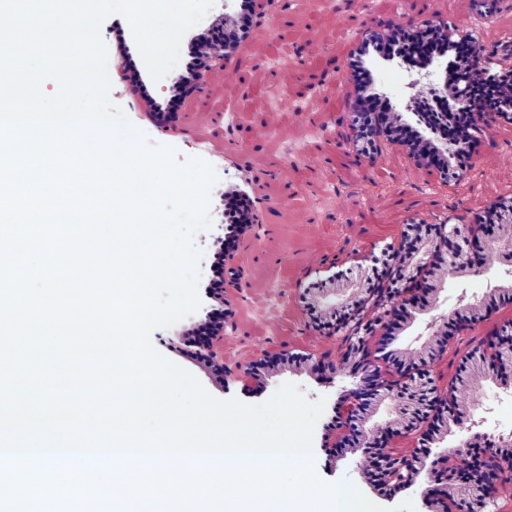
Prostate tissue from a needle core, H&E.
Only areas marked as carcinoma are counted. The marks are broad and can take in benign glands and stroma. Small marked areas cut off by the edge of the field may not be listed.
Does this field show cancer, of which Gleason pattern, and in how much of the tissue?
Benign prostatic tissue; no carcinoma.